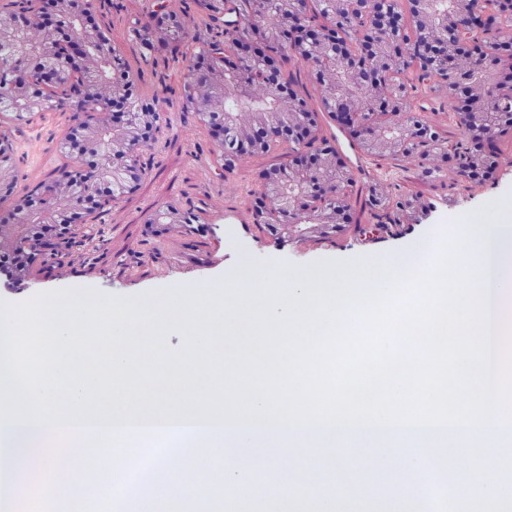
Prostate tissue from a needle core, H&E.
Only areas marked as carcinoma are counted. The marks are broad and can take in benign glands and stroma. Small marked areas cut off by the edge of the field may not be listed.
Adenocarcinoma of the prostate, Gleason pattern 4 in about 80% of the tissue.